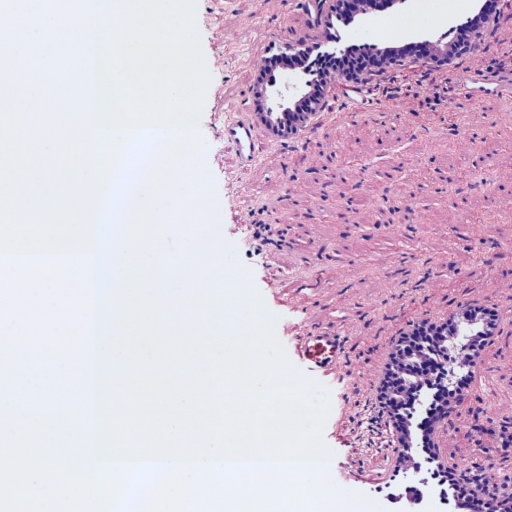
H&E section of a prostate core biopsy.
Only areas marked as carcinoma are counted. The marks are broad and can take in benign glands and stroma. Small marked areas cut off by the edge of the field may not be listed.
No carcinoma. Benign prostate.